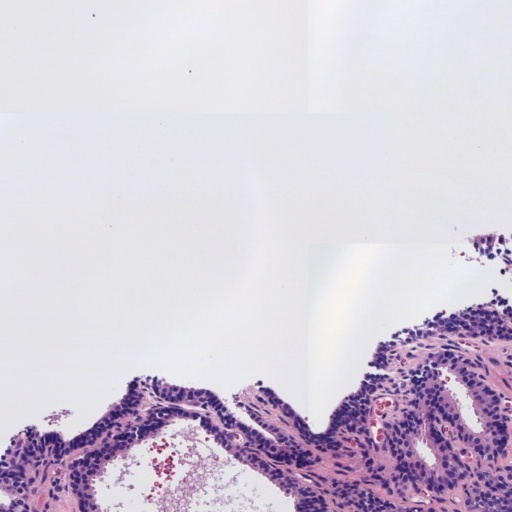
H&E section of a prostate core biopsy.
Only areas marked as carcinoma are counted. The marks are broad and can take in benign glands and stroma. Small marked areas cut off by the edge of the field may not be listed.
No carcinoma. Benign prostate.